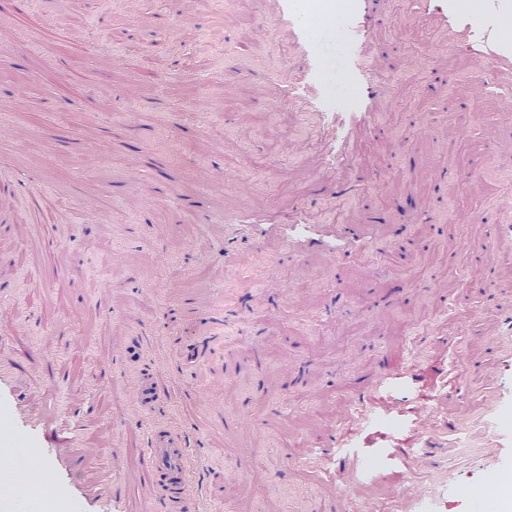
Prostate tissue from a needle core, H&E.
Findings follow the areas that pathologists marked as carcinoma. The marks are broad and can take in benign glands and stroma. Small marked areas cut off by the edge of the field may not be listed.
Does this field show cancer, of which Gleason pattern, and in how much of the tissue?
Benign prostatic tissue; no carcinoma.